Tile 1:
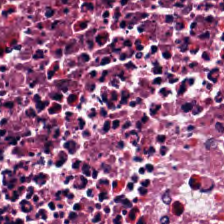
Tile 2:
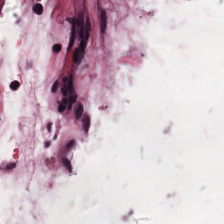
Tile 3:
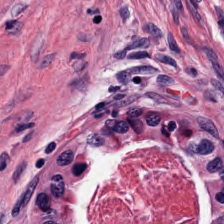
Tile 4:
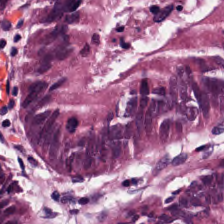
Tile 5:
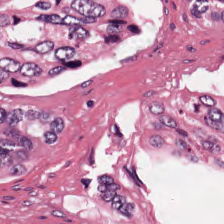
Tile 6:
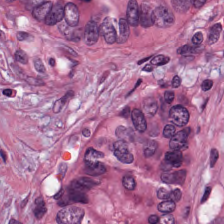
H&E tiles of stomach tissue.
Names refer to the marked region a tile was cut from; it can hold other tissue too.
Tile 1: debris.
Tile 2: mucus.
Tile 3: stroma.
Tile 4: tumor epithelium.
Tile 5: tumor epithelium.
Tile 6: tumor epithelium.